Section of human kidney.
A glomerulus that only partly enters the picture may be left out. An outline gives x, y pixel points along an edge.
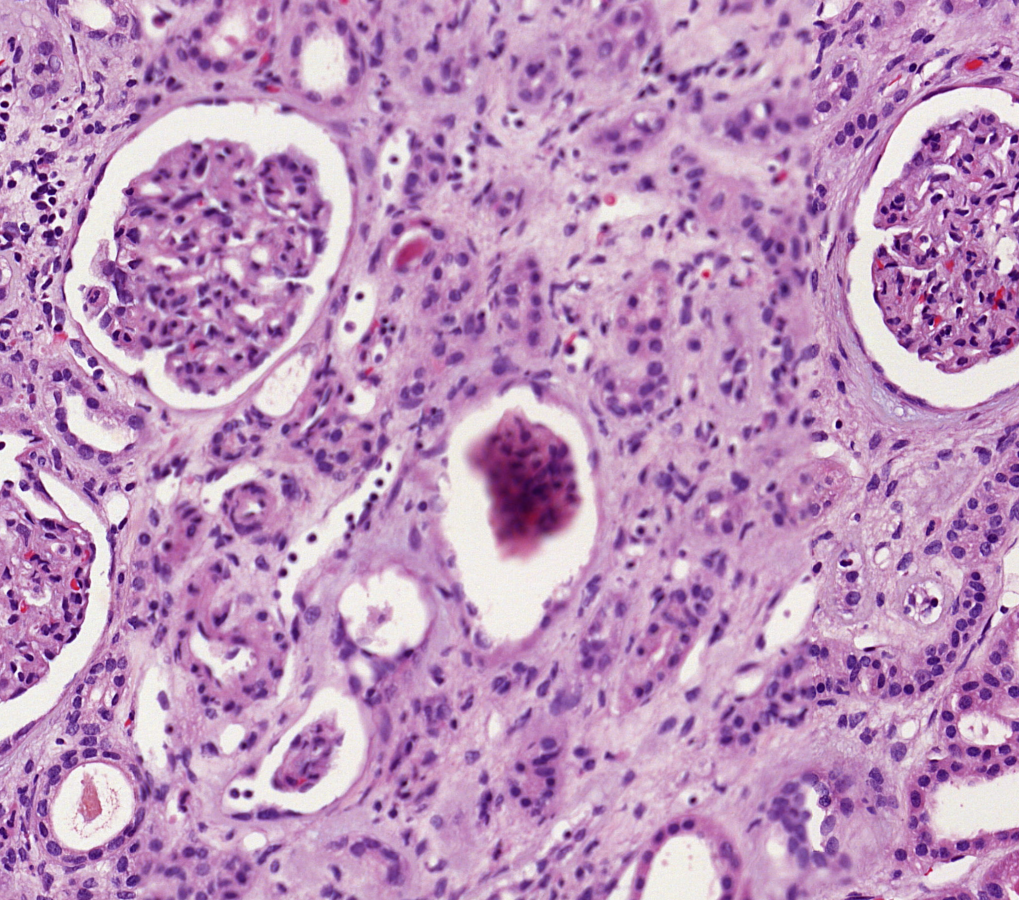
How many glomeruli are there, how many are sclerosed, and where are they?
3 glomeruli, none sclerosed.
Normal:
- 0,416 1,761 71,692 106,622 128,550 109,478 42,430 (cut by the edge)
- 311,92 242,80 176,89 116,137 81,187 47,268 47,347 95,406 166,428 239,412 349,303 363,233 358,154
- 971,69 916,92 846,186 829,241 830,305 848,362 884,407 943,418 1018,387 1018,82 (cut by the edge)